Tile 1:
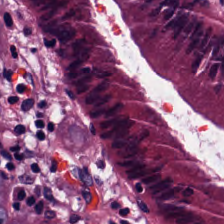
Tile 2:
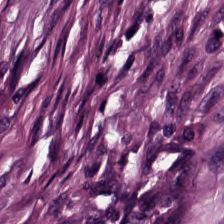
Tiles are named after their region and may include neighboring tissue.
Stomach tissue of gastric cancer patients, hematoxylin and eosin.
Tile 1: tumor epithelium.
Tile 2: stroma.